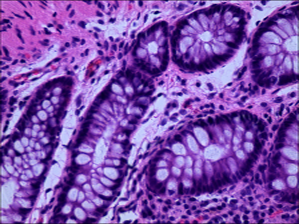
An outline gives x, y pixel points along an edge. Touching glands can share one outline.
H&E section of a colorectal biopsy at high power.
Findings: benign colorectal glands without dysplasia.
Glands:
(69, 77) (37, 86) (19, 121) (0, 137) (0, 223) (24, 223) (43, 185) (70, 97)
(152, 78) (122, 67) (79, 118) (49, 223) (97, 223) (126, 176) (128, 137) (154, 98)
(165, 21) (159, 21) (140, 32) (132, 42) (134, 64) (152, 75) (159, 75) (168, 63)
(265, 122) (237, 110) (185, 123) (143, 167) (147, 187) (155, 195) (175, 188) (197, 196) (251, 174) (266, 140)
(249, 14) (226, 1) (180, 18) (171, 35) (173, 61) (183, 72) (211, 72) (238, 47) (245, 36) (243, 27)
(298, 5) (258, 24) (247, 52) (253, 79) (261, 86) (298, 81)
(298, 104) (278, 130) (263, 185) (277, 202) (298, 201)